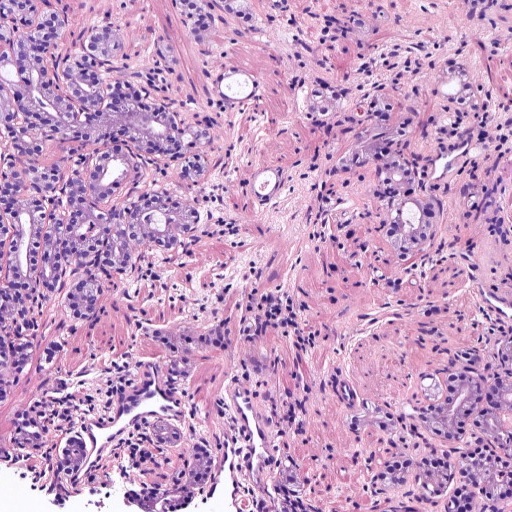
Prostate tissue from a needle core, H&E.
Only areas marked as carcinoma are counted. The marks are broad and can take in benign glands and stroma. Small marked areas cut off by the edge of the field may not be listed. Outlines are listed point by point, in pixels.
Adenocarcinoma, Gleason pattern 4 in about 35% of the tissue.
Cribriform pattern: absent.
Pattern 4:
240,0 0,0 0,406 28,337 23,290 54,297 79,340 138,246 169,247 193,228 183,202 204,181 213,123 259,90 240,63 190,73 174,57 209,53 220,16 262,28
382,131 364,135 335,150 325,172 331,176 380,172 380,183 388,192 382,238 392,259 400,262 405,257 409,260 415,250 429,243 439,222 438,201 420,190 420,179 410,160 393,150 398,135
511,334 471,379 430,369 398,396 358,397 358,408 345,414 344,431 382,431 405,453 371,472 366,493 387,502 412,491 421,502 442,499 447,511 486,511 511,502